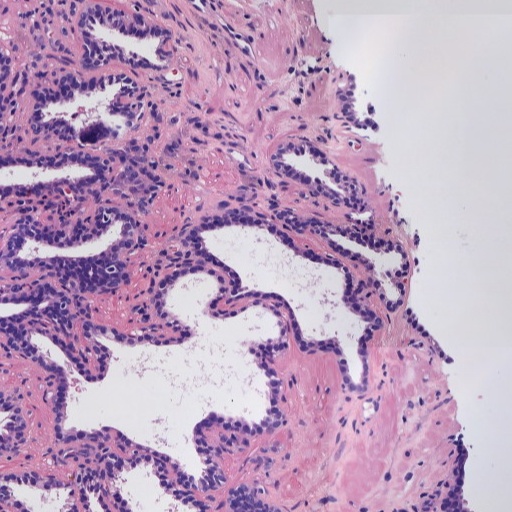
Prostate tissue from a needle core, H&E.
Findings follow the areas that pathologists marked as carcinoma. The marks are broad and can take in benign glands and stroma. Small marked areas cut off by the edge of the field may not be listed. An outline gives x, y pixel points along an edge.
No carcinoma. Benign prostate.